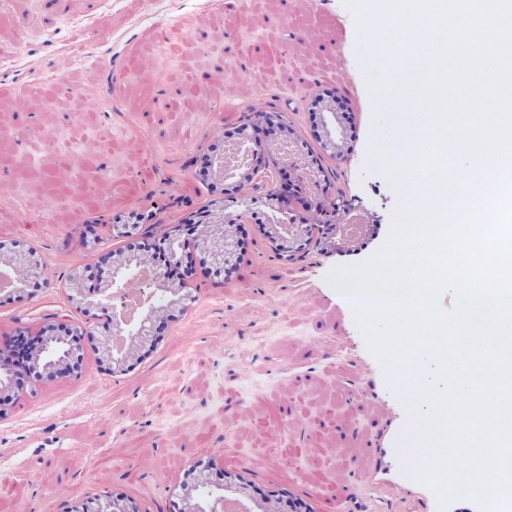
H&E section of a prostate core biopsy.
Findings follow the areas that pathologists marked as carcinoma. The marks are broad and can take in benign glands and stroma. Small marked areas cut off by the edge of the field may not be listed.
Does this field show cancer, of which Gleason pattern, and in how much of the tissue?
Yes: adenocarcinoma of the prostate, Gleason pattern 3.
Pattern 3 in about 30% of the tissue.